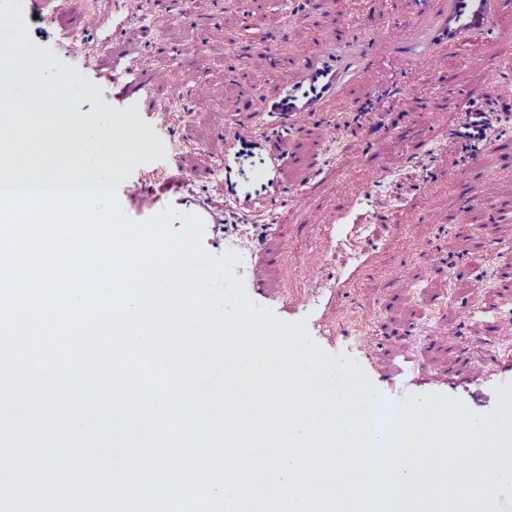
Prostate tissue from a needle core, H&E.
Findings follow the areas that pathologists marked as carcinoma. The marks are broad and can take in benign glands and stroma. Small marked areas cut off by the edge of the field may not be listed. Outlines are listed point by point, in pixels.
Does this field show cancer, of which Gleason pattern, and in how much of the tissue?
Benign prostatic tissue; no carcinoma.